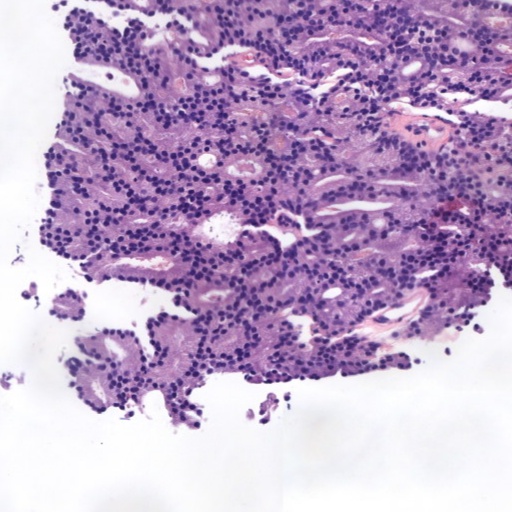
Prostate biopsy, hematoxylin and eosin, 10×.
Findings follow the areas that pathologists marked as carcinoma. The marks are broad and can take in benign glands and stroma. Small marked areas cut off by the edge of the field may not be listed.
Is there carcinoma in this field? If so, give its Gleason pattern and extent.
Yes: adenocarcinoma of the prostate, Gleason pattern 4.
Pattern 4 in about 75% of the tissue.
Cribriform glands are present.